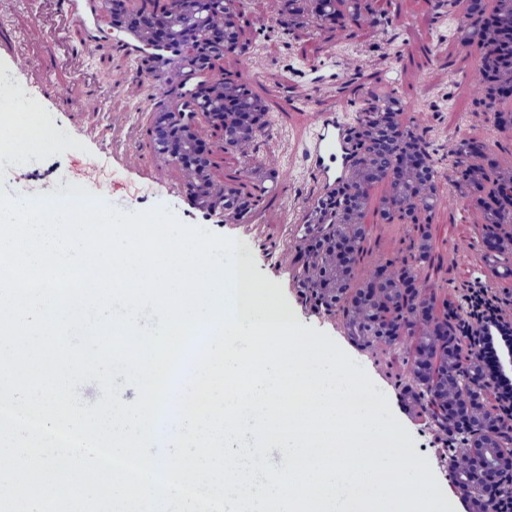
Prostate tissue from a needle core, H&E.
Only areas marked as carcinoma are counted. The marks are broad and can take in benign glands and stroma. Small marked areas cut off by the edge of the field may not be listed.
Prostatic adenocarcinoma, Gleason pattern 5 in about 15% and pattern 4 in about 10% of the tissue.